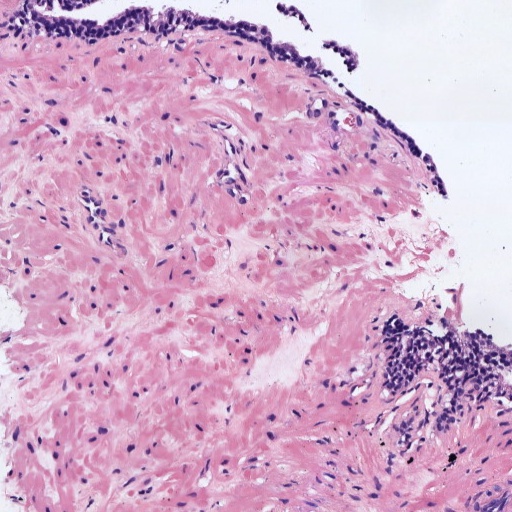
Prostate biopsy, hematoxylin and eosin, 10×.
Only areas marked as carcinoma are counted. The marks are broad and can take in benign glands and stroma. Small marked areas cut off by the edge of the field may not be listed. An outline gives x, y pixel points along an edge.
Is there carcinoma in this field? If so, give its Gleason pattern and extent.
No carcinoma. Benign prostate.